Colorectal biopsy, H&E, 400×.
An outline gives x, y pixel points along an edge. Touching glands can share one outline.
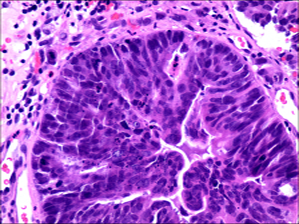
Diagnosis: colorectal adenocarcinoma.
Tumor:
(53, 80) (31, 160) (42, 223) (286, 223) (298, 203) (298, 151) (227, 46) (161, 30) (88, 48)
(238, 0) (236, 8) (247, 18) (262, 25) (269, 21) (278, 22) (278, 29) (285, 35) (298, 23) (298, 9) (293, 6) (292, 0)